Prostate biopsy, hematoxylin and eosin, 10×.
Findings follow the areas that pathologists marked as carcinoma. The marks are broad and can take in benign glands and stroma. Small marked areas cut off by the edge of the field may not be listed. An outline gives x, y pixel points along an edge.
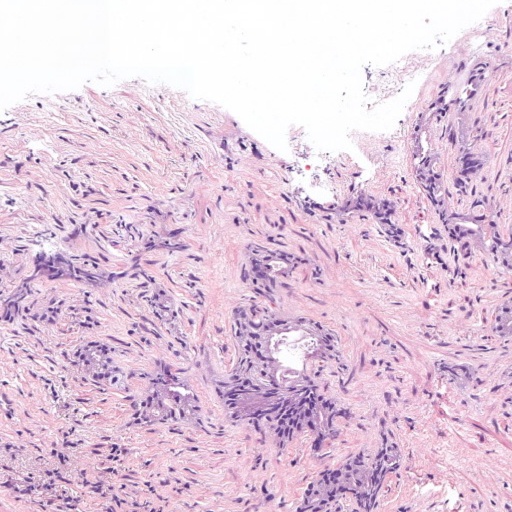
Prostatic adenocarcinoma, Gleason pattern 4 in about 60% of the tissue.
Pattern 4:
511,511 511,191 478,153 417,225 402,290 358,317 271,299 306,265 295,239 143,191 68,199 0,244 3,349 85,425 205,479 220,511